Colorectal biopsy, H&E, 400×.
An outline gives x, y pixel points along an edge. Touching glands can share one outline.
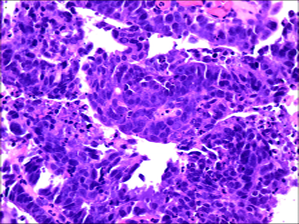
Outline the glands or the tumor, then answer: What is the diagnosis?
Tumor epithelium:
(21, 0) (19, 51) (0, 46) (0, 61) (35, 96) (7, 116) (45, 151) (25, 164) (26, 181) (42, 166) (63, 179) (40, 195) (71, 223) (267, 223) (258, 209) (286, 173) (271, 171) (267, 142) (238, 124) (205, 132) (235, 92) (261, 86) (278, 102) (276, 85) (298, 81) (298, 12) (252, 57) (275, 22) (216, 36) (204, 16) (187, 24) (155, 0) (69, 0) (67, 12)
(5, 161) (0, 166) (0, 171) (4, 173) (3, 178) (6, 182) (5, 195) (11, 202) (27, 212) (37, 223) (54, 223) (43, 213) (43, 209) (32, 201) (32, 198) (25, 192) (19, 182) (13, 178) (13, 174) (9, 172) (9, 163)
Colorectal adenocarcinoma.